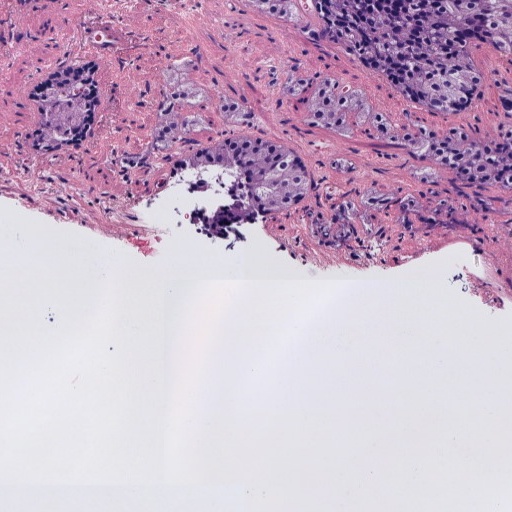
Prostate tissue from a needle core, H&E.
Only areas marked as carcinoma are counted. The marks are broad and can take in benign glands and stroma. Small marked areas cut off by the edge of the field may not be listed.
Adenocarcinoma, Gleason pattern 5 in about 65% of the tissue.